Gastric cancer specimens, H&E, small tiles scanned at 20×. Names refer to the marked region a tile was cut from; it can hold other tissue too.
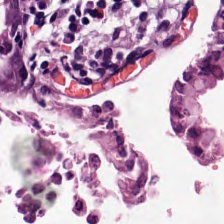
Tissue class: tumor epithelium.